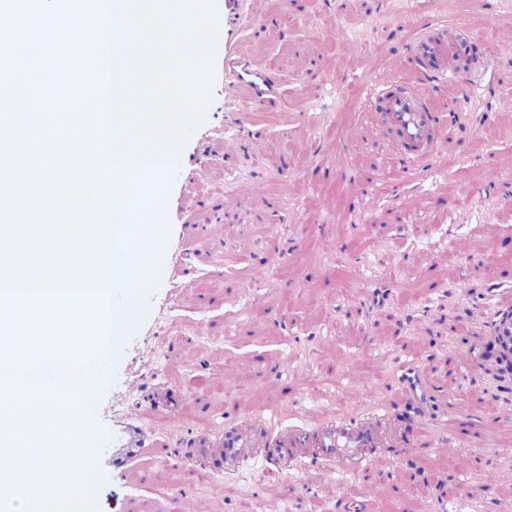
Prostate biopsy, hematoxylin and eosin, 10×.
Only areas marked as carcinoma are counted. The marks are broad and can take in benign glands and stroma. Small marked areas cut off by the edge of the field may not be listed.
No carcinoma. Benign prostate.